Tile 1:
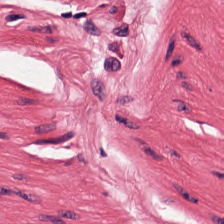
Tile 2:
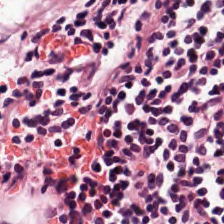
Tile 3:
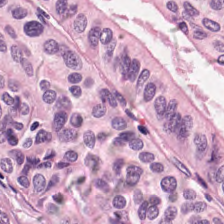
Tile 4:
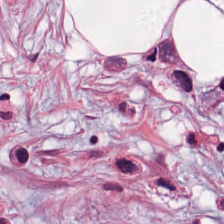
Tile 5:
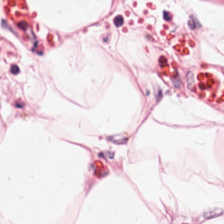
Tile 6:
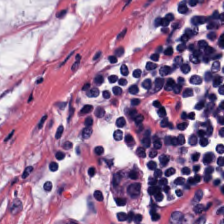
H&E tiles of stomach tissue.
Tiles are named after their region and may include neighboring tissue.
Tile 1: smooth muscle.
Tile 2: lymphocyte aggregate.
Tile 3: tumor epithelium.
Tile 4: stroma.
Tile 5: adipose tissue.
Tile 6: lymphocyte aggregate.